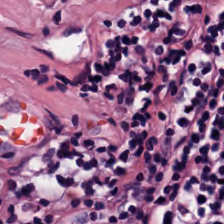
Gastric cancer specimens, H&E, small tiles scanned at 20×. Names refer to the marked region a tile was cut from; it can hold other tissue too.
Tissue type: lymphocyte aggregate.
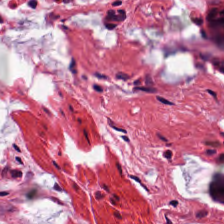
Tissue type: muscle.
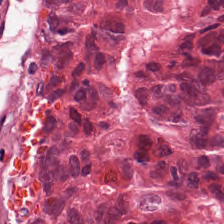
Tissue type: tumor epithelium.
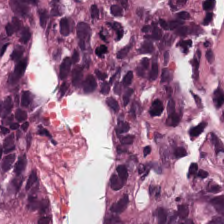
Tissue type: tumor epithelium.
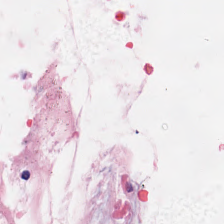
Tissue type: mucus.
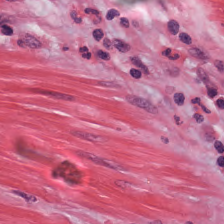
Tissue type: muscle.
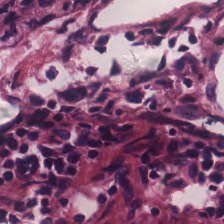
Tissue type: lymphocyte aggregate.
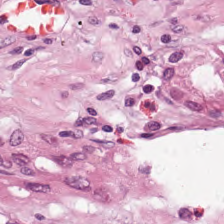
Tissue type: stroma.